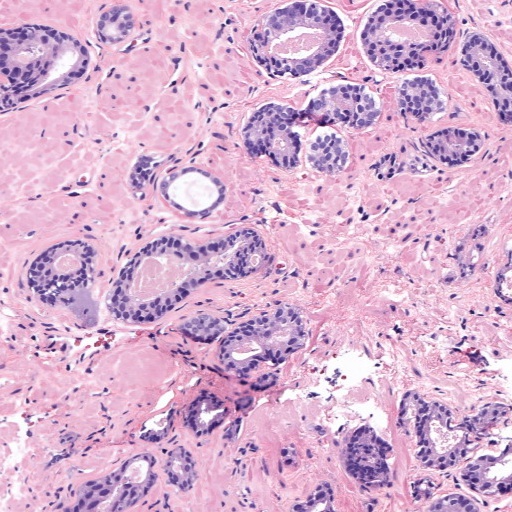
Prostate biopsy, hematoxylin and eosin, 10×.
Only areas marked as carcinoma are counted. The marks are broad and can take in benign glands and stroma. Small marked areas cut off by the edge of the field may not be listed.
Prostatic adenocarcinoma, Gleason pattern 3 in about 15% of the tissue.